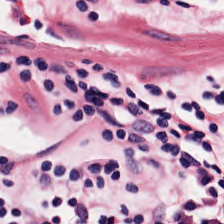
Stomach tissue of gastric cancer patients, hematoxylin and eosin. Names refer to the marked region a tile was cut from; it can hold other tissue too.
Region of lymphocyte aggregate.
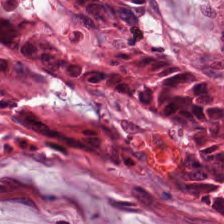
Region of tumor epithelium.